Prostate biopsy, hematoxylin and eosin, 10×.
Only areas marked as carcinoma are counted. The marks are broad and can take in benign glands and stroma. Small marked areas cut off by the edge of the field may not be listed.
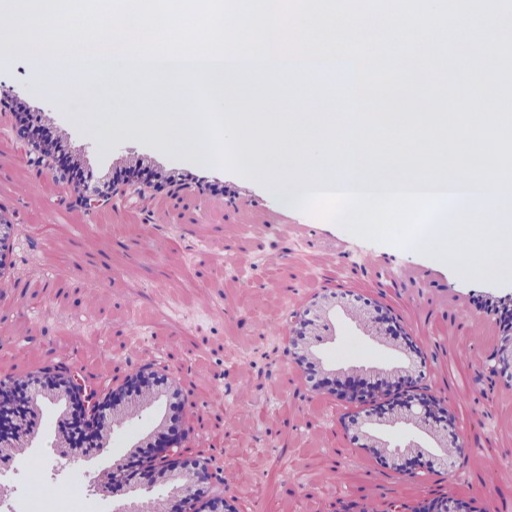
Benign prostatic tissue; no carcinoma.